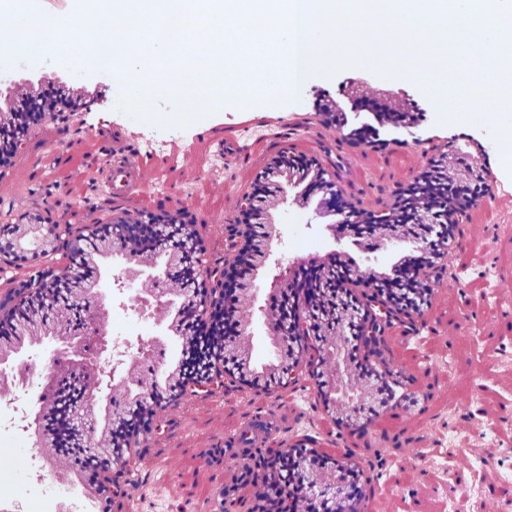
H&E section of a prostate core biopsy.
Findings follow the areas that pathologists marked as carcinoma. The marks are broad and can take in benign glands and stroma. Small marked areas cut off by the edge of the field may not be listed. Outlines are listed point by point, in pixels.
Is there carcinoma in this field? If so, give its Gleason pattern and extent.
Benign prostatic tissue; no carcinoma.